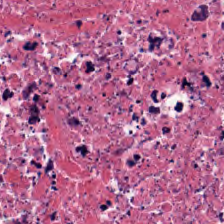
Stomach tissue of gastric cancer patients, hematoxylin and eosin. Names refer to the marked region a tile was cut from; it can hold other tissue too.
Tissue type: debris.
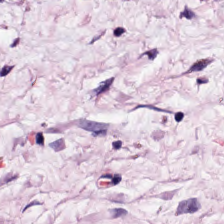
Tissue type: stroma.
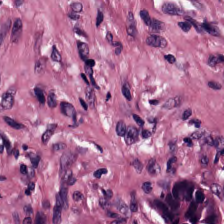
Tissue type: stroma.
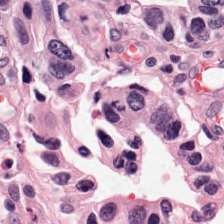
Tissue type: tumor epithelium.